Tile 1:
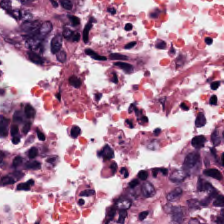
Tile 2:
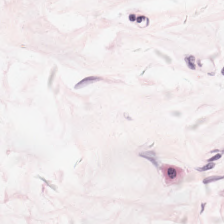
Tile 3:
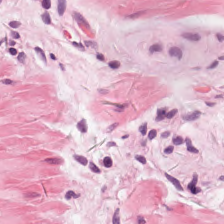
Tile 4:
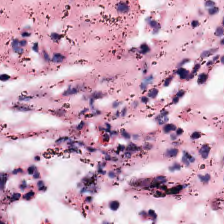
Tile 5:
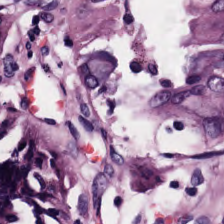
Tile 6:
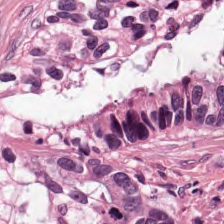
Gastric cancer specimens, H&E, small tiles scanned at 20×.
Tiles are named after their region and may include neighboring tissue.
Tile 1: debris.
Tile 2: mucin.
Tile 3: smooth muscle.
Tile 4: debris.
Tile 5: tumor epithelium.
Tile 6: tumor epithelium.